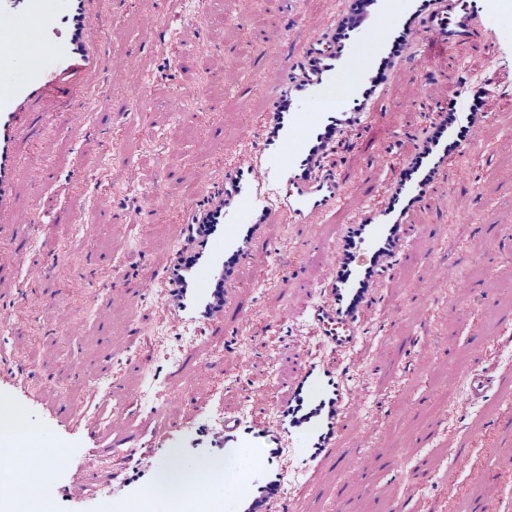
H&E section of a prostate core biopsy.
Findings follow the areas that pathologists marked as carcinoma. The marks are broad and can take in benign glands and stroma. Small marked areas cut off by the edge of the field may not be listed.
No carcinoma. Benign prostate.